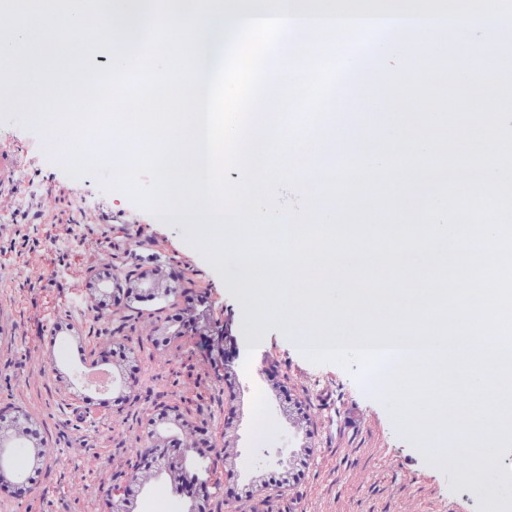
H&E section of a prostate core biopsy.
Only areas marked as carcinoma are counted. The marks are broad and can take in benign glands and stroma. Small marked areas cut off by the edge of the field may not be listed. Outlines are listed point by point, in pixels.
Prostatic adenocarcinoma, Gleason pattern 3 in about 40% of the tissue.
Pattern 3:
8,398 0,403 0,492 14,502 38,501 51,475 47,423 34,405
34,324 33,353 40,372 50,386 108,415 115,415 131,404 146,412 134,432 135,446 141,456 116,476 105,480 97,511 140,511 140,496 150,483 167,483 168,492 184,501 184,511 209,511 217,488 233,493 248,504 259,505 302,485 322,455 326,442 321,424 287,378 279,360 272,352 262,349 258,354 258,372 266,382 283,421 297,436 297,446 291,447 289,453 274,462 273,468 256,475 241,471 241,453 237,444 239,405 233,375 236,357 234,330 223,307 209,299 200,319 198,343 206,359 212,363 220,387 221,434 217,444 212,427 204,416 168,401 154,391 151,386 154,369 149,368 144,375 131,349 122,344 94,348 92,333 112,313 127,313 136,325 149,325 149,346 155,364 165,349 191,332 189,313 186,310 172,312 177,291 173,267 168,260 153,255 147,249 136,244 132,256 119,267 105,268 102,265 83,271 78,280 78,291 94,311 94,324 86,344 84,330 71,310 56,310